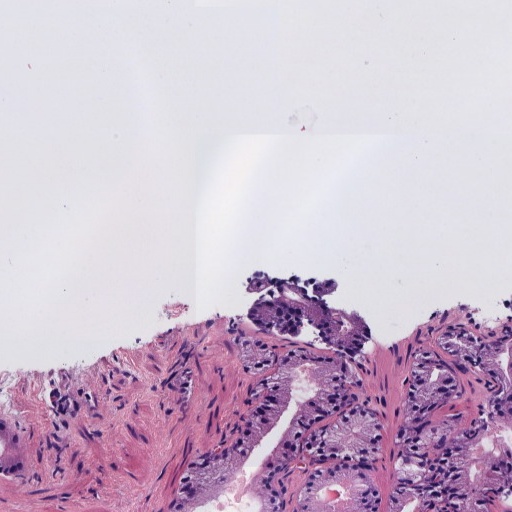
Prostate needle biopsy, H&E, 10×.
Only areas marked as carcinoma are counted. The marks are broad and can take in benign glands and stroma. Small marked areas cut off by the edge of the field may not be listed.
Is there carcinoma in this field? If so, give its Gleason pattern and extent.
Yes: adenocarcinoma, Gleason pattern 4.
Pattern 4 in about 55% of the tissue.
No cribriform glands.